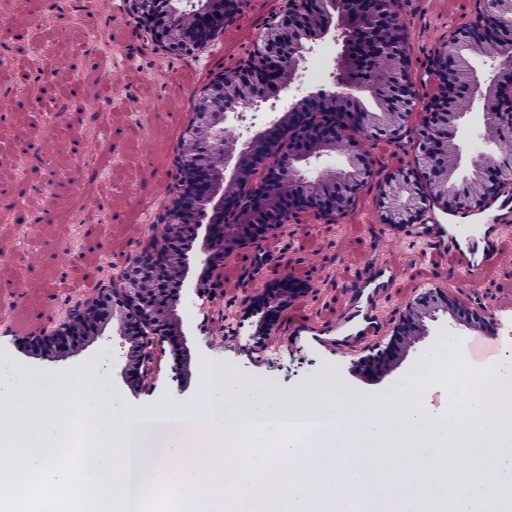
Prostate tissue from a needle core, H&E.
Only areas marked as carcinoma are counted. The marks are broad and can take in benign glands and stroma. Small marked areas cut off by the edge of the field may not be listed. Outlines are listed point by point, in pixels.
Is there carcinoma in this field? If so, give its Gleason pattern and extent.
Benign prostatic tissue; no carcinoma.